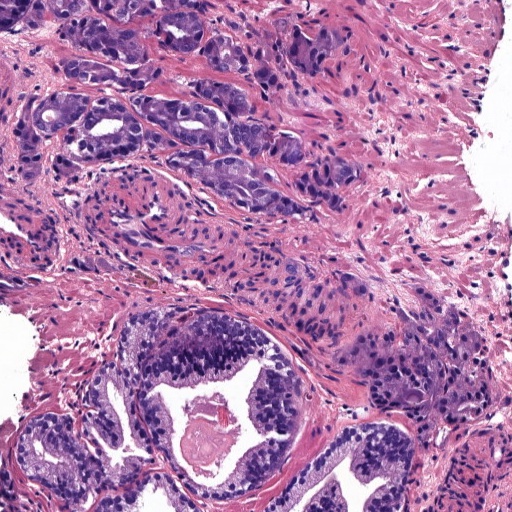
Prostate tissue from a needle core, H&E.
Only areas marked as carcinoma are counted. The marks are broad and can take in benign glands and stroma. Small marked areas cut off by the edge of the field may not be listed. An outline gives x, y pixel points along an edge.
Diagnosis: adenocarcinoma
Gleason pattern 3: about 25% of the tissue
Gleason pattern 4: about 15% of the tissue
Gleason pattern 5: under 5% of the tissue
Pattern 3:
(8, 448) (16, 482) (58, 511) (141, 511) (144, 495) (161, 495) (164, 511) (406, 511) (415, 472) (400, 436) (372, 425) (298, 461) (297, 380) (266, 339) (212, 308) (180, 320) (120, 311) (84, 406) (40, 412)
(32, 112) (35, 128) (60, 130) (72, 155) (85, 161) (128, 159) (136, 156) (143, 145) (140, 122) (115, 95) (102, 94) (89, 103) (80, 91) (56, 90) (43, 98)
(160, 15) (152, 28) (153, 35) (160, 44) (181, 55) (196, 51) (204, 40) (205, 29) (196, 15) (181, 11)
Pattern 4:
(47, 0) (60, 16) (54, 36) (78, 48) (62, 58) (62, 78) (74, 85) (109, 86) (118, 90) (165, 136) (183, 148) (179, 154) (166, 158) (166, 166) (255, 217) (299, 217) (322, 204) (338, 212) (346, 210) (339, 188) (357, 180) (357, 166) (321, 158) (299, 176) (295, 168) (306, 155) (306, 142) (294, 131) (274, 131) (257, 119) (247, 118) (252, 106) (243, 92) (247, 82) (268, 92) (281, 92) (279, 79) (290, 71) (317, 77) (321, 60) (344, 42) (334, 27) (322, 28) (309, 38) (291, 20) (277, 15) (271, 20) (276, 38) (250, 48) (242, 47) (227, 32) (218, 32) (203, 47) (217, 77) (214, 81) (204, 78) (185, 80) (198, 97) (190, 106) (154, 99) (142, 93) (161, 76) (163, 68) (160, 62) (146, 60) (149, 50) (140, 36) (142, 17) (172, 8) (201, 12) (207, 7) (203, 2)
(495, 401) (484, 374) (488, 360) (480, 358) (483, 346) (480, 331) (464, 329) (455, 346) (449, 343) (449, 336) (460, 319) (456, 306) (434, 329) (435, 317) (428, 311) (395, 307) (396, 323) (386, 329) (379, 340) (360, 333) (331, 360) (335, 373) (358, 374) (369, 383) (369, 405) (373, 410) (404, 413) (424, 439) (435, 434) (441, 427) (441, 420) (454, 429) (460, 424) (478, 421)
Pattern 5:
(37, 93) (28, 96) (19, 121) (13, 130) (13, 135) (19, 147) (20, 168) (18, 174) (23, 180) (35, 180) (43, 170) (43, 154) (39, 151) (41, 139) (33, 127) (33, 122) (30, 120) (30, 109) (38, 97)